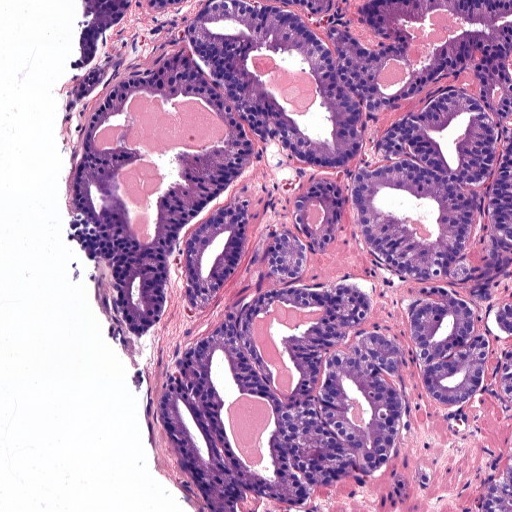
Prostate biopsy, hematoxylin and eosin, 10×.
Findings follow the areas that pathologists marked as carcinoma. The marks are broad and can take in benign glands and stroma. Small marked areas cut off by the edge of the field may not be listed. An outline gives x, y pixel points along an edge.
Adenocarcinoma, Gleason pattern 4 in about 20% and pattern 3 in about 15% of the tissue.
Pattern 4:
350,282 269,288 181,351 158,422 211,511 297,507 283,504 310,494 306,503 353,471 374,474 391,456 401,400 390,378 402,373 403,351 379,330 362,332 348,353 338,348 370,313
504,130 496,146 494,158 494,190 492,196 492,201 489,209 489,218 496,234 505,243 511,252 511,126
Pattern 3:
280,6 207,0 185,25 189,53 256,140 275,139 283,150 276,168 246,198 215,208 194,229 182,260 187,319 215,297 240,261 252,226 291,219 319,257 344,215 337,177 363,147 357,126 364,109 345,91 321,41
511,428 499,469 477,488 476,511 511,511